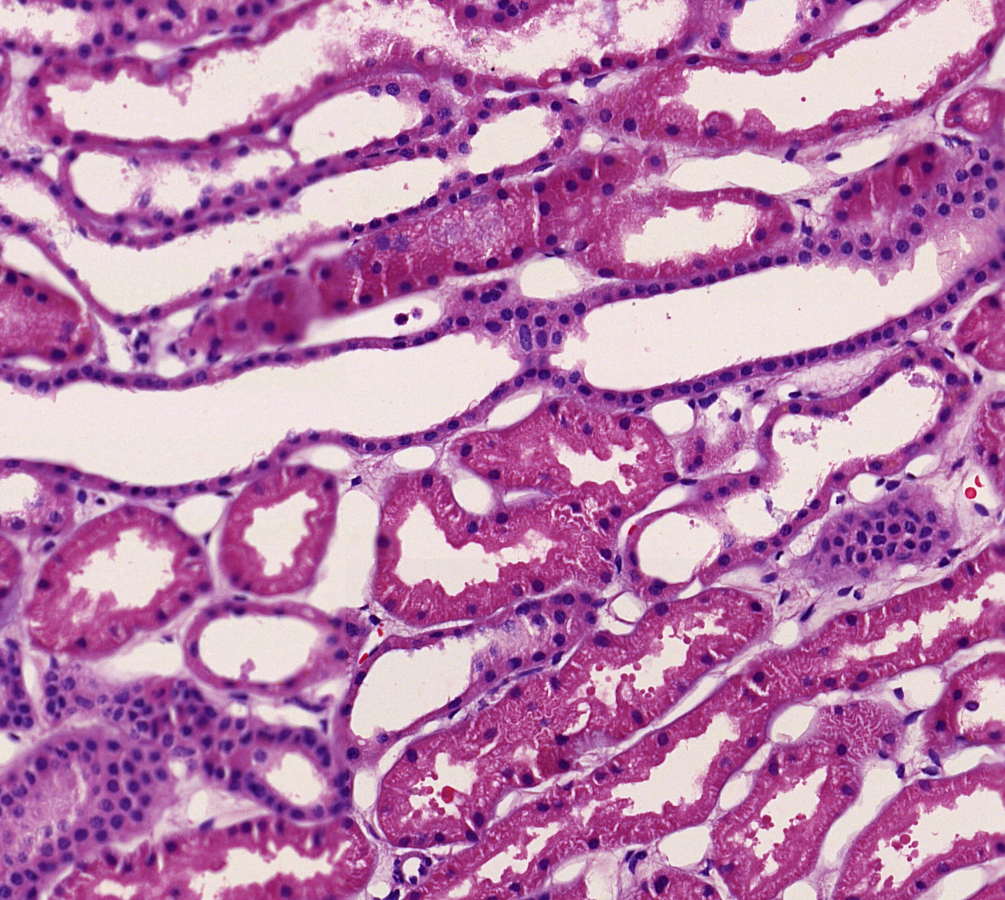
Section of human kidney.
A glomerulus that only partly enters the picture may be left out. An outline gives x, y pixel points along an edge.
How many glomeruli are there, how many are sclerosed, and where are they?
This field holds no glomerulus.